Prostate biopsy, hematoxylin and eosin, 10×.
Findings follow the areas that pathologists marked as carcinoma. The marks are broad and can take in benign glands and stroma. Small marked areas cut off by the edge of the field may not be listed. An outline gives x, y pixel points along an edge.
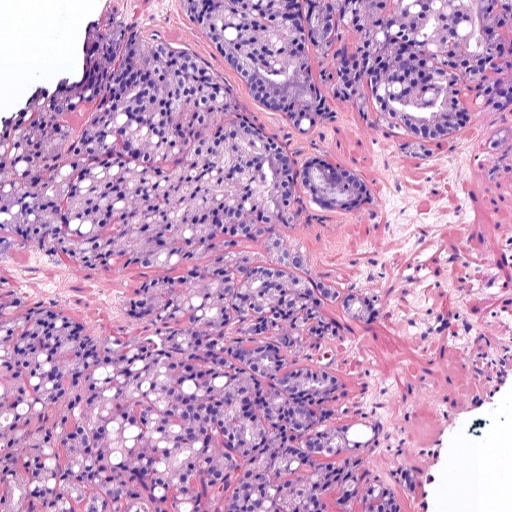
Prostatic adenocarcinoma, Gleason pattern 4 in about 70% and pattern 3 in under 5% of the tissue.
Pattern 4:
104,24 87,83 0,146 0,511 407,511 353,469 380,431 330,422 332,375 286,361 327,300 285,155 204,58
175,0 252,104 299,140 342,104 413,160 442,160 456,134 488,186 511,176 511,0
Pattern 3:
299,164 303,191 319,211 332,213 349,211 352,214 359,208 373,203 371,192 353,173 336,168 324,158 314,155 304,157